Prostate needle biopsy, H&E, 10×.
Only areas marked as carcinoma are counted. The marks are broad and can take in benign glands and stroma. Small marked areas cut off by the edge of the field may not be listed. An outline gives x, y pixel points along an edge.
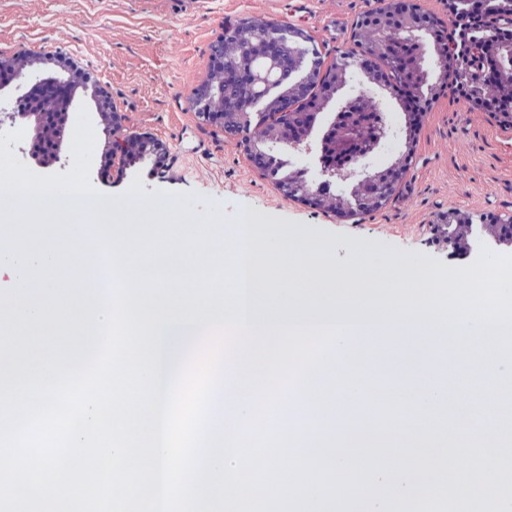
Adenocarcinoma of the prostate, Gleason pattern 4 in about 50% of the tissue.
There is a cribriform component.
Pattern 4:
511,0 381,5 329,19 328,46 283,20 223,10 183,107 227,137 267,188 328,221 360,220 403,183 418,131 445,95 511,128